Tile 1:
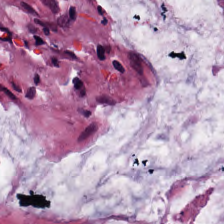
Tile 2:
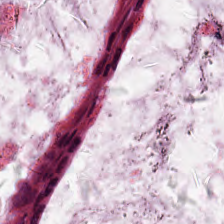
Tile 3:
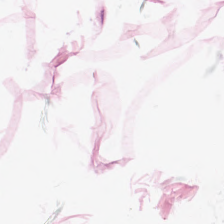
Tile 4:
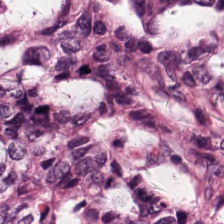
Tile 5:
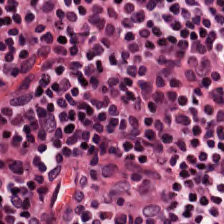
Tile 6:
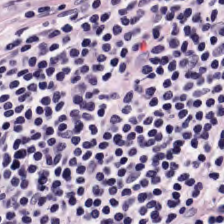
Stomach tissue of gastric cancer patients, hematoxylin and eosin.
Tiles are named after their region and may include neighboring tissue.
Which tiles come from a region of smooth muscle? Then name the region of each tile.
None of them.
Tile 1: mucin.
Tile 2: mucin.
Tile 3: adipose tissue.
Tile 4: tumor epithelium.
Tile 5: lymphocyte aggregate.
Tile 6: lymphocyte aggregate.